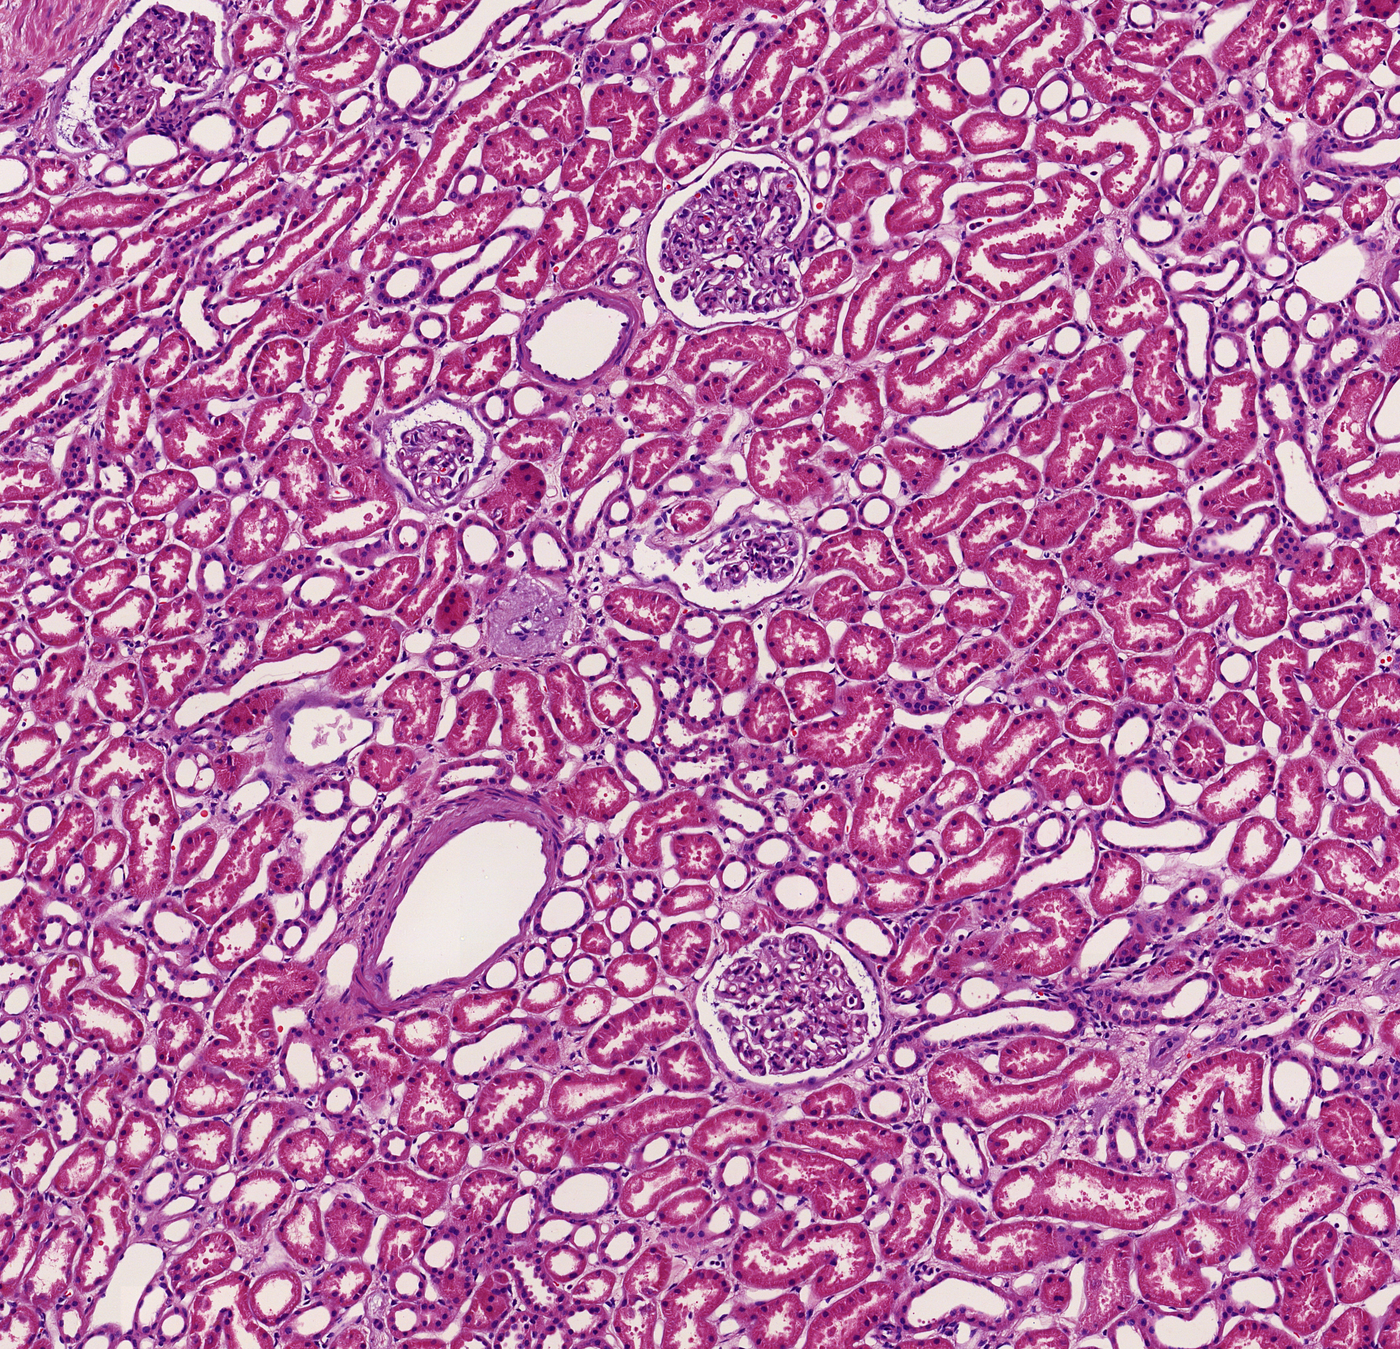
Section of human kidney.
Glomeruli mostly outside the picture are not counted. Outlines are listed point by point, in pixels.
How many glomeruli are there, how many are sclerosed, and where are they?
6 glomeruli: 5 normal and 1 sclerosed.
Normal:
- (219, 0) (130, 0) (78, 67) (61, 101) (53, 138) (82, 161) (115, 145) (144, 120) (181, 118) (209, 97) (229, 64) (228, 24) (cut by the edge)
- (456, 398) (427, 396) (403, 405) (381, 422) (375, 449) (382, 474) (396, 498) (418, 513) (445, 508) (467, 492) (489, 460) (494, 434) (476, 411)
- (773, 140) (728, 149) (651, 205) (639, 237) (640, 273) (653, 306) (681, 327) (719, 335) (784, 317) (800, 288) (809, 197) (798, 165)
- (804, 513) (769, 504) (733, 512) (674, 558) (659, 594) (691, 614) (731, 617) (766, 608) (795, 583) (812, 550)
- (756, 929) (723, 943) (703, 969) (691, 1000) (693, 1035) (712, 1063) (749, 1088) (801, 1096) (833, 1087) (860, 1066) (878, 1036) (883, 1002) (852, 944) (822, 927)
Sclerosed:
- (517, 574) (488, 600) (479, 636) (505, 663) (544, 661) (567, 648) (573, 609) (555, 578)